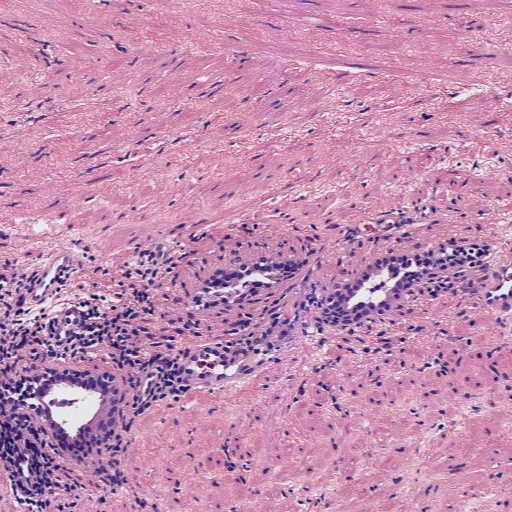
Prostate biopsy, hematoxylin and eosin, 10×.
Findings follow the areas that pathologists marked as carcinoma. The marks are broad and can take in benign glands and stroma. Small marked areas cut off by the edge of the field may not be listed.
No carcinoma. Benign prostate.